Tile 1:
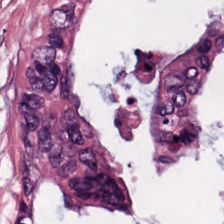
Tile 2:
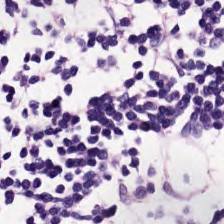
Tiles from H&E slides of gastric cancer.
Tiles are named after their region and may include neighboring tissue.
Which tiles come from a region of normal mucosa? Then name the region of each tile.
None of them.
Tile 1: tumor epithelium.
Tile 2: lymphocyte aggregate.